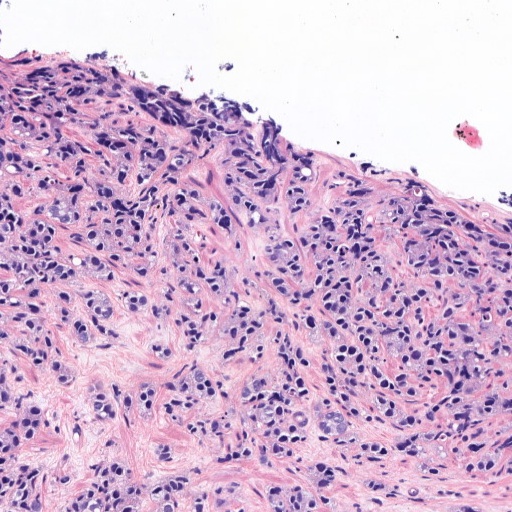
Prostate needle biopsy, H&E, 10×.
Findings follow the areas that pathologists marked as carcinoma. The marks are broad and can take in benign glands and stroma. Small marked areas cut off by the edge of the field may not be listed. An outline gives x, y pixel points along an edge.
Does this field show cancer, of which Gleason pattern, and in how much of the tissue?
Yes: prostatic adenocarcinoma, Gleason pattern 5.
Pattern 5 in about 80% of the tissue.
Pattern 5:
(0, 70) (0, 511) (124, 511) (116, 468) (55, 451) (71, 423) (48, 389) (72, 395) (66, 358) (112, 325) (166, 315) (170, 227) (239, 261) (257, 216) (293, 212) (304, 179) (271, 151) (156, 122) (82, 66)
(511, 230) (376, 181) (263, 235) (154, 417) (195, 431) (203, 461) (150, 473) (138, 511) (511, 511)